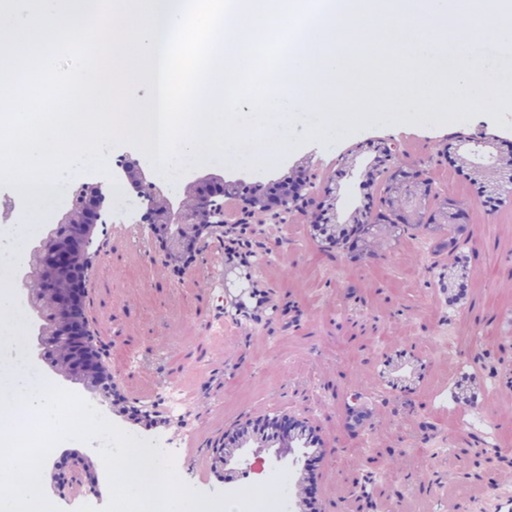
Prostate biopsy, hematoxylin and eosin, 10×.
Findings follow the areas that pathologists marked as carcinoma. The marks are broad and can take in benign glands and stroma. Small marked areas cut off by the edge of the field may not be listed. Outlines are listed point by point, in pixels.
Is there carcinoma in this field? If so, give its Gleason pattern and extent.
Yes: prostatic adenocarcinoma, Gleason pattern 4.
Pattern 4 in about 20% of the tissue.
No cribriform glands.
Pattern 4:
511,138 500,133 462,134 443,141 434,161 400,169 387,166 395,146 382,134 359,142 335,161 325,176 322,195 309,217 314,249 319,254 336,255 345,269 363,263 372,266 392,251 398,234 405,232 419,243 435,281 438,305 451,317 458,317 474,287 475,226 469,213 437,187 433,175 438,169 447,169 474,187 480,216 496,217 511,201
511,299 501,307 496,317 491,344 484,345 483,342 472,347 470,353 461,362 456,363 443,382 436,380 427,369 427,349 422,342 412,341 380,363 374,380 359,392 342,411 340,417 342,437 345,439 361,438 374,420 375,405 383,397 388,395 413,396 423,384 431,384 432,387 444,391 450,397 454,411 470,412 495,390 503,377 511,370